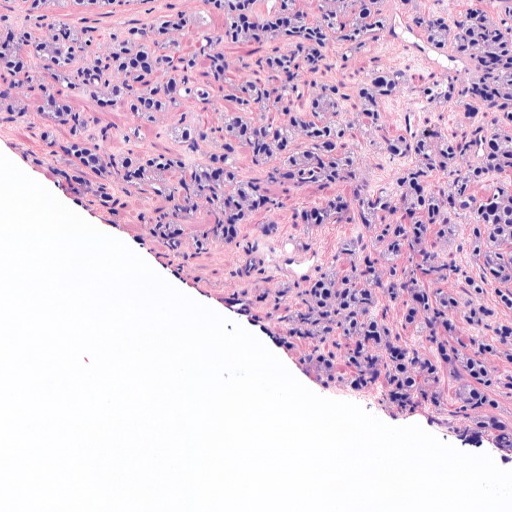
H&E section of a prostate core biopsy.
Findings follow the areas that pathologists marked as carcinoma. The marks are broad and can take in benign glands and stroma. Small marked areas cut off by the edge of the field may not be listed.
Adenocarcinoma, Gleason pattern 5 in nearly all of the tissue.